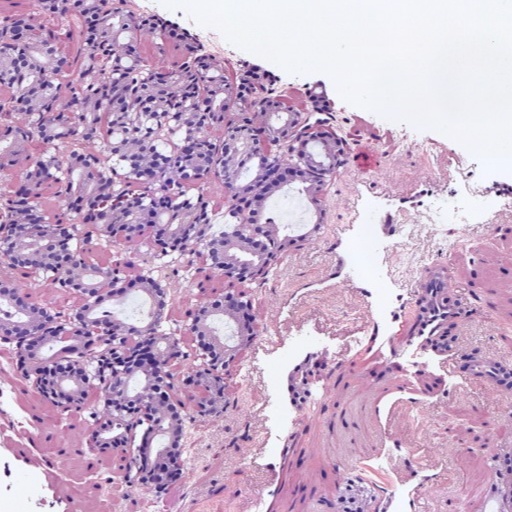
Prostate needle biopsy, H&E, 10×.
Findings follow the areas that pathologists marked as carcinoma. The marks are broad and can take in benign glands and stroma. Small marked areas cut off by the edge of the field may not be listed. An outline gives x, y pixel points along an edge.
Diagnosis: adenocarcinoma of the prostate
Gleason pattern 4: about 50% of the tissue
Cribriform pattern: absent.
Pattern 4:
0,0 0,460 114,503 200,500 270,349 280,257 231,209 232,142 143,0